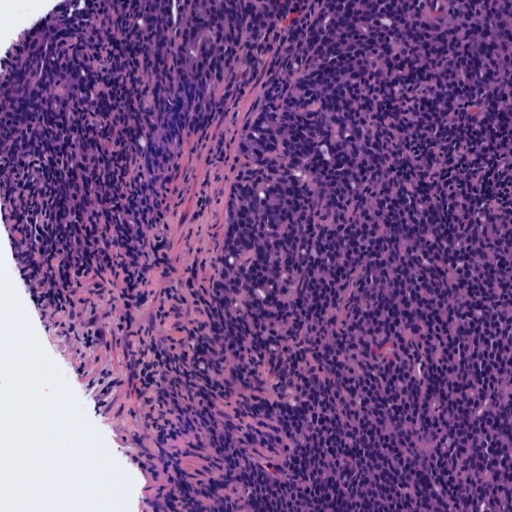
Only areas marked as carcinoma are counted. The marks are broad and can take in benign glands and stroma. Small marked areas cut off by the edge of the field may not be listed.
Prostate tissue from a needle core, H&E.
Diagnosis: adenocarcinoma
Gleason pattern 5: about 20% of the tissue